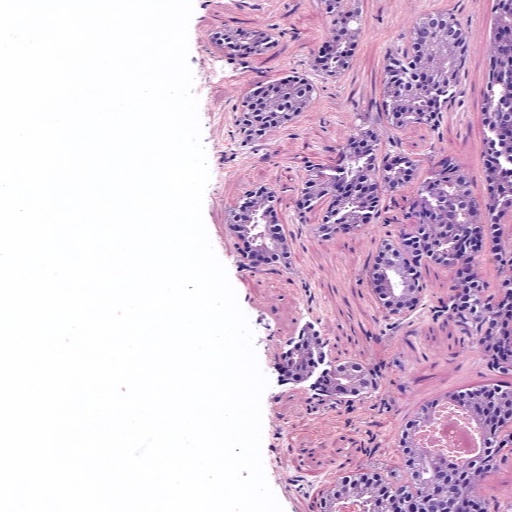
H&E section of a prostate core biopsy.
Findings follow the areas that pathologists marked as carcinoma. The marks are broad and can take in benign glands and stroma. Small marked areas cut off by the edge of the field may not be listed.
Adenocarcinoma, Gleason pattern 4 in nearly all of the tissue.